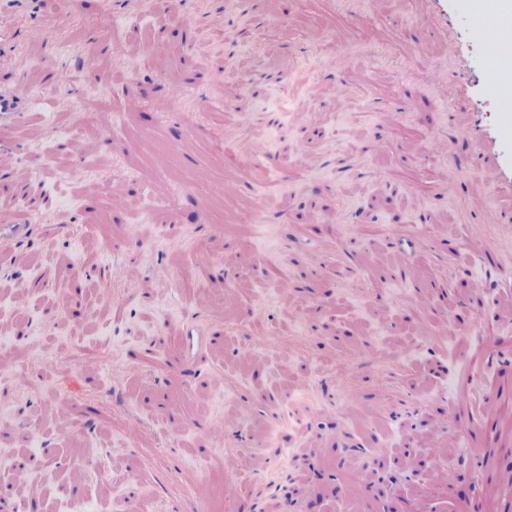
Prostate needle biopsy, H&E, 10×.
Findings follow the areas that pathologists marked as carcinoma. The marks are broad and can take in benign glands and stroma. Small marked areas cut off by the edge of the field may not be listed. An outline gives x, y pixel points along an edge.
Benign prostatic tissue; no carcinoma.